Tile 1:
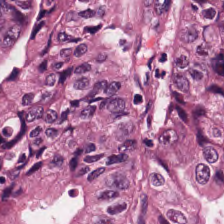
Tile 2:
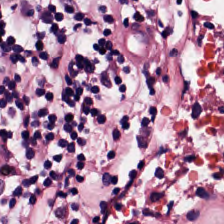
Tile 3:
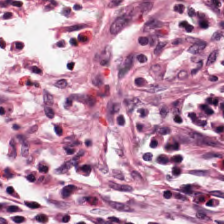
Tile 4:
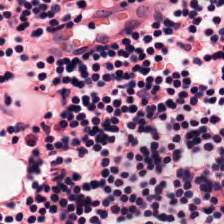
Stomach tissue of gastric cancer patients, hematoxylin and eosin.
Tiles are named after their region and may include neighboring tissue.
Tile 1: tumor epithelium.
Tile 2: lymphocyte aggregate.
Tile 3: stroma.
Tile 4: lymphocyte aggregate.